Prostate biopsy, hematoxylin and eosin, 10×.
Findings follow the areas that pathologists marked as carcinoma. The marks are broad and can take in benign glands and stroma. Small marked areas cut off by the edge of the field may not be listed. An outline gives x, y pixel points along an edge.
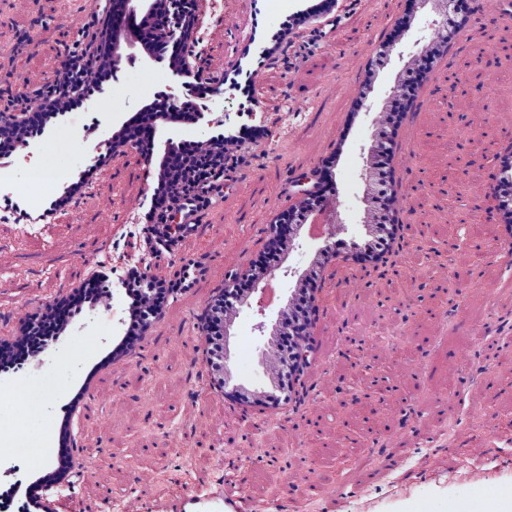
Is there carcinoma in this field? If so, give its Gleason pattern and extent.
Benign prostatic tissue; no carcinoma.